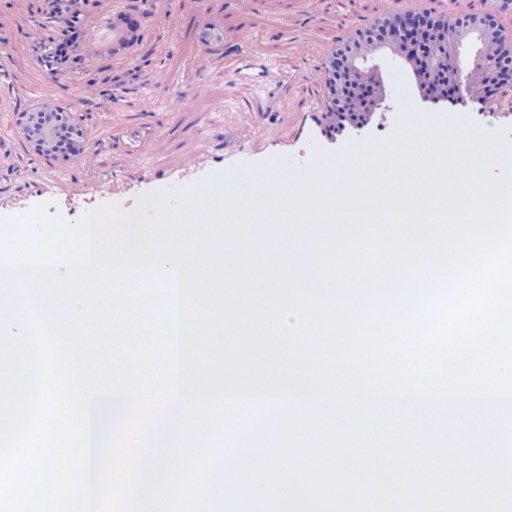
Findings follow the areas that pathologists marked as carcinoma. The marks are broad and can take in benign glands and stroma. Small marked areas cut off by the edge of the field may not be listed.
Prostate biopsy, hematoxylin and eosin, 10×.
Diagnosis: adenocarcinoma of the prostate
Gleason pattern 4: about 50% of the tissue